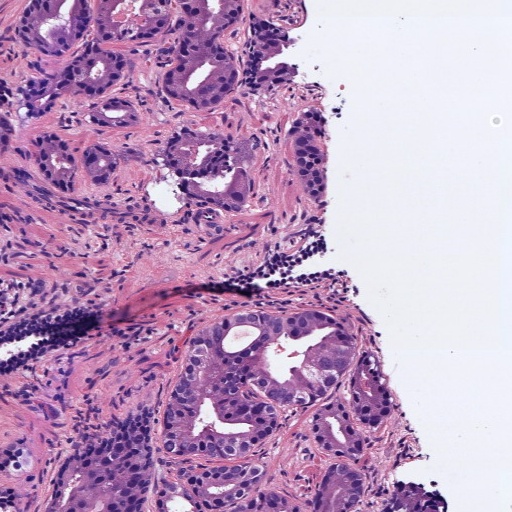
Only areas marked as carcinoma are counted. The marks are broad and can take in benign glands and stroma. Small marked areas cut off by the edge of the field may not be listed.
Prostate needle biopsy, H&E, 10×.
Diagnosis: adenocarcinoma of the prostate
Gleason pattern 4: about 5% of the tissue
Cribriform pattern: absent.